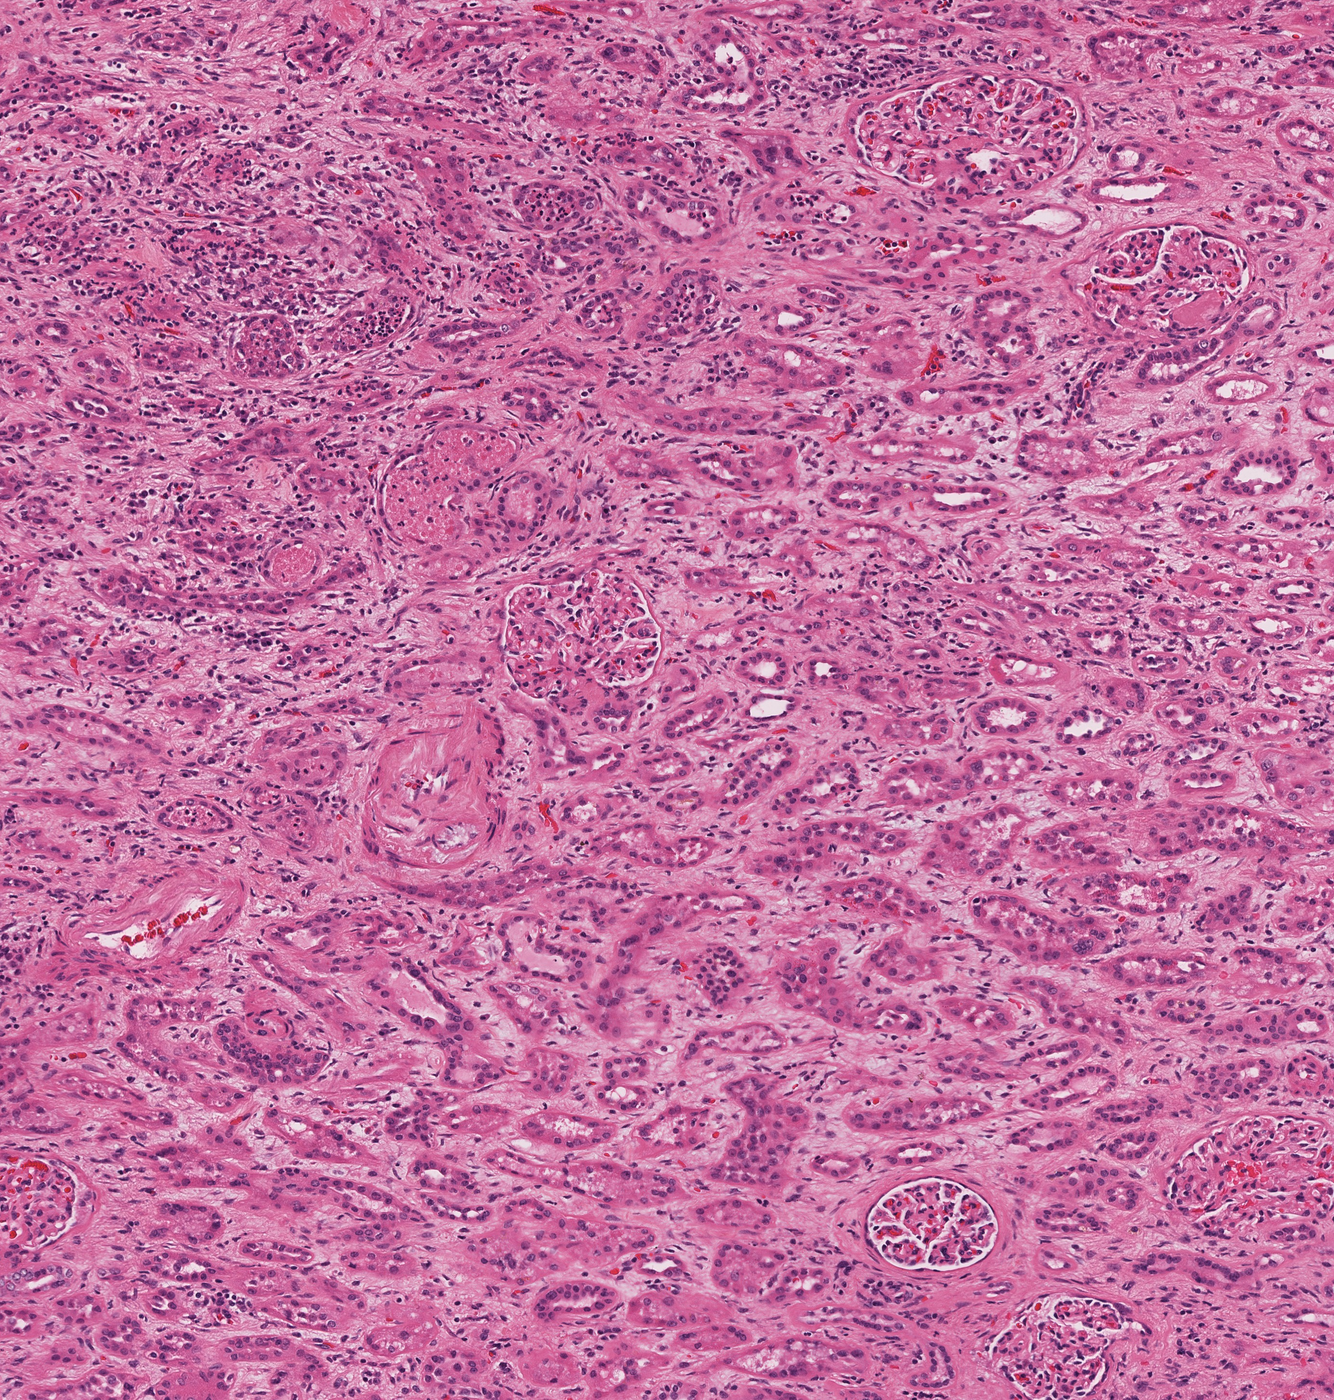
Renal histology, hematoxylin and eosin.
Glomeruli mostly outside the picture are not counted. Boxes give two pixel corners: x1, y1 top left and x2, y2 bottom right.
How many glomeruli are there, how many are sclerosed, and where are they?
8 glomeruli: 7 non-sclerosed and 1 sclerotic, so 12% are sclerotic.
Non-sclerosed:
- x1=0 y1=1146 x2=100 y2=1266 (cut by the edge)
- x1=491 y1=567 x2=671 y2=716
- x1=835 y1=70 x2=1083 y2=208
- x1=854 y1=1175 x2=1004 y2=1288
- x1=984 y1=1282 x2=1130 y2=1399 (cut by the edge)
- x1=1080 y1=215 x2=1271 y2=339
- x1=1164 y1=1112 x2=1333 y2=1246 (cut by the edge)
Sclerotic:
- x1=357 y1=711 x2=512 y2=878